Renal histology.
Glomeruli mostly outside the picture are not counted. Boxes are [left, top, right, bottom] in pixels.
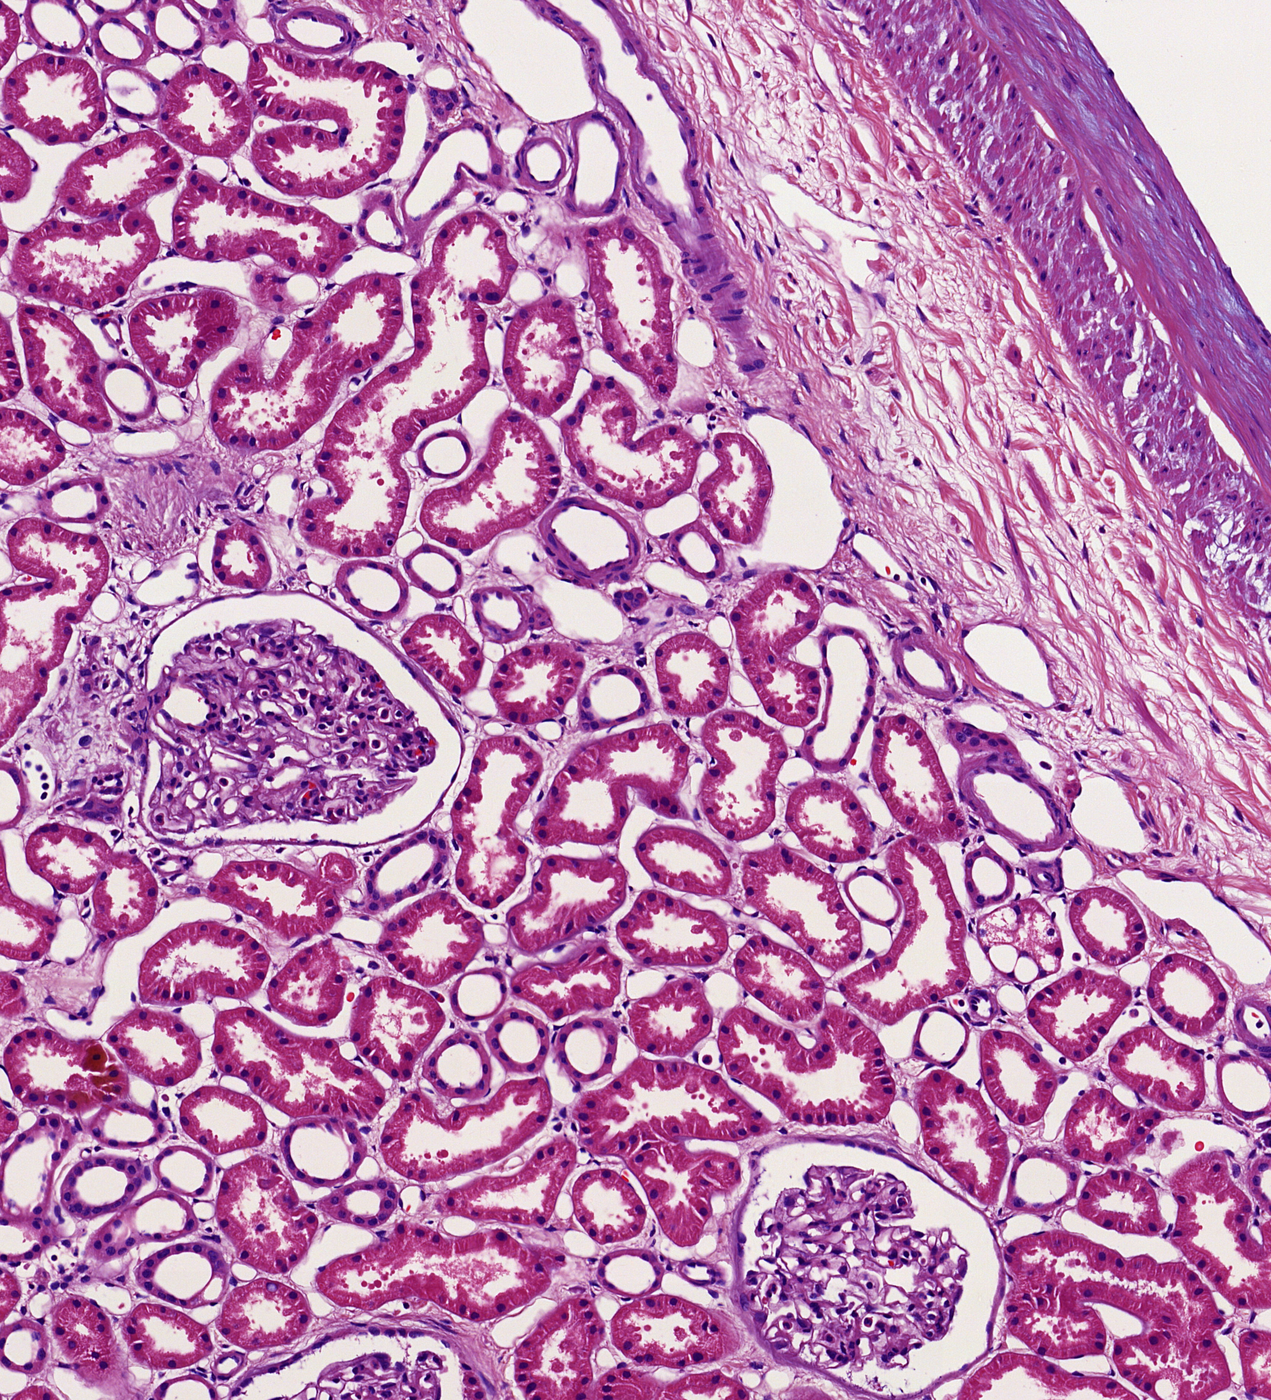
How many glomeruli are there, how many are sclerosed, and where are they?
3 glomeruli, none sclerotic.
Non-sclerosed:
- [139, 574, 469, 857]
- [226, 1314, 500, 1399] (cut by the edge)
- [731, 1128, 1004, 1399] (cut by the edge)